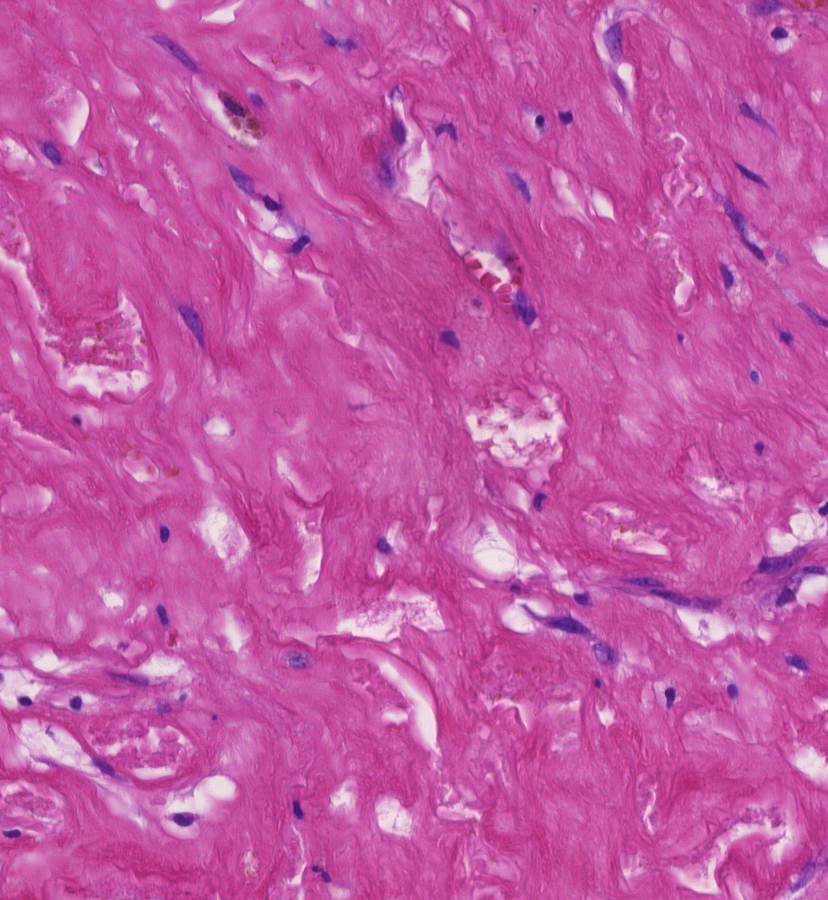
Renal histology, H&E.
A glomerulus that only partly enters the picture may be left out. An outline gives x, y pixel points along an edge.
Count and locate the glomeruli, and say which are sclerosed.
No glomeruli in this field.